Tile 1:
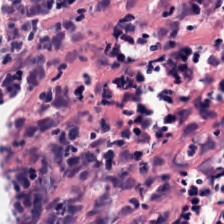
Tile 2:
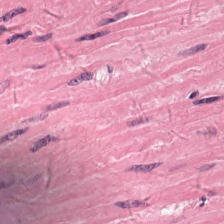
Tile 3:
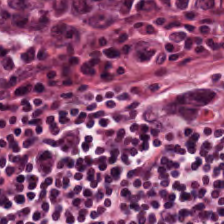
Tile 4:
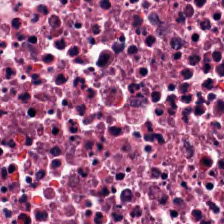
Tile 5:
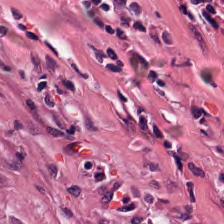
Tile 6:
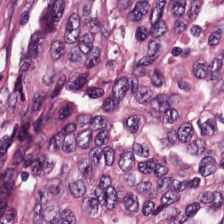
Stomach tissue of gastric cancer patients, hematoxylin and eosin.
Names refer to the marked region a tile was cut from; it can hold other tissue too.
Tile 1: lymphocyte aggregate.
Tile 2: smooth muscle.
Tile 3: lymphocyte aggregate.
Tile 4: debris.
Tile 5: stroma.
Tile 6: tumor epithelium.